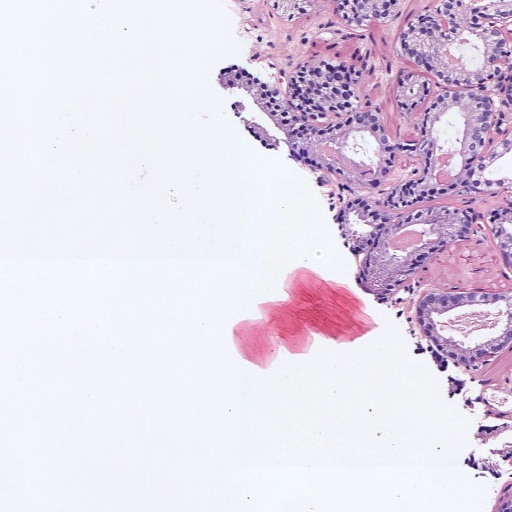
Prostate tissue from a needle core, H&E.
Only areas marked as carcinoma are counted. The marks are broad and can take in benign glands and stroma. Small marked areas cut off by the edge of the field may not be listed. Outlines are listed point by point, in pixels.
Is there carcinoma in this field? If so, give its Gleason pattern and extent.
Yes: prostatic adenocarcinoma, Gleason pattern 3.
Pattern 3 in nearly all of the tissue.
Pattern 3:
229,0 247,48 215,72 227,107 312,176 350,280 309,271 375,330 377,309 480,413 460,462 495,481 487,511 511,511 511,0